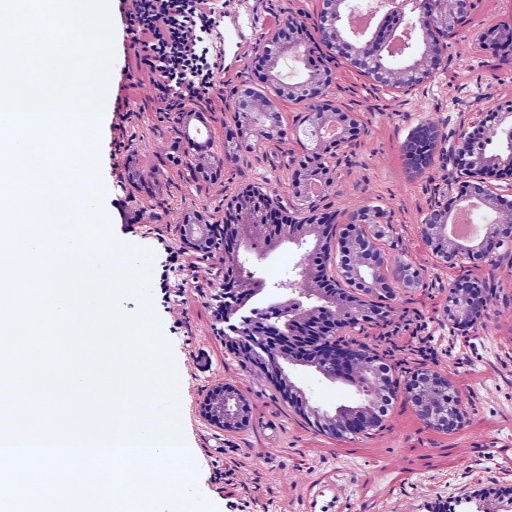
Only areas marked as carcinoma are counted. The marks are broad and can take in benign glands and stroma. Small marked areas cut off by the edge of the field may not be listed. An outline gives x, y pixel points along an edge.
Prostate biopsy, hematoxylin and eosin, 10×.
Diagnosis: adenocarcinoma of the prostate
Gleason pattern 4: about 10% of the tissue
Cribriform pattern: absent.
Pattern 4:
(311, 0) (332, 58) (375, 89) (425, 80) (442, 62) (448, 39) (479, 10) (479, 0)
(511, 92) (486, 99) (459, 126) (451, 151) (458, 177) (511, 192)